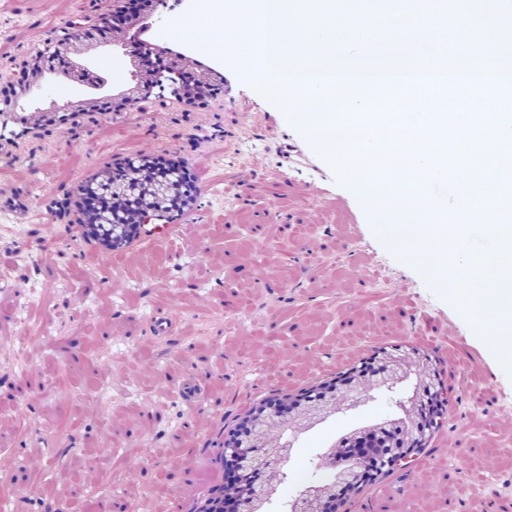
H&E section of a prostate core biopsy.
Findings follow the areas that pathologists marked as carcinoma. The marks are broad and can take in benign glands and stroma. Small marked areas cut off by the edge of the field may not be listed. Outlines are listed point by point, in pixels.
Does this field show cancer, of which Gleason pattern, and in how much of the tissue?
No carcinoma. Benign prostate.